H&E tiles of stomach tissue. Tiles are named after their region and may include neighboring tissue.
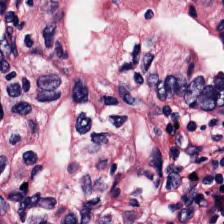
Tissue type: tumor epithelium.
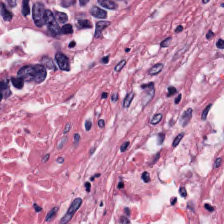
Tissue type: stroma.
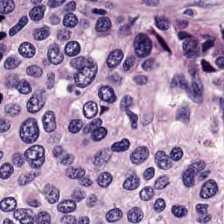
Tissue type: tumor epithelium.
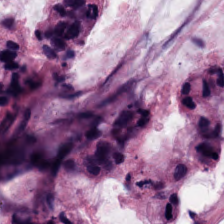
Tissue type: tumor epithelium.